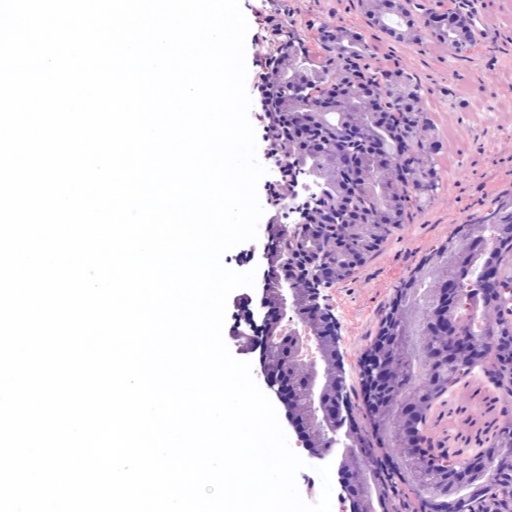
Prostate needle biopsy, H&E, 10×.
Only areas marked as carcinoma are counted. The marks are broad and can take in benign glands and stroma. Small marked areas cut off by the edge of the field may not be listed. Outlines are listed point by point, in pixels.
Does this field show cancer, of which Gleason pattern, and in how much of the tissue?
Yes: adenocarcinoma of the prostate, Gleason pattern 4.
Pattern 4 in nearly all of the tissue.
Cribriform pattern: absent.
Pattern 4:
252,0 280,171 258,299 308,445 362,511 511,511 511,0